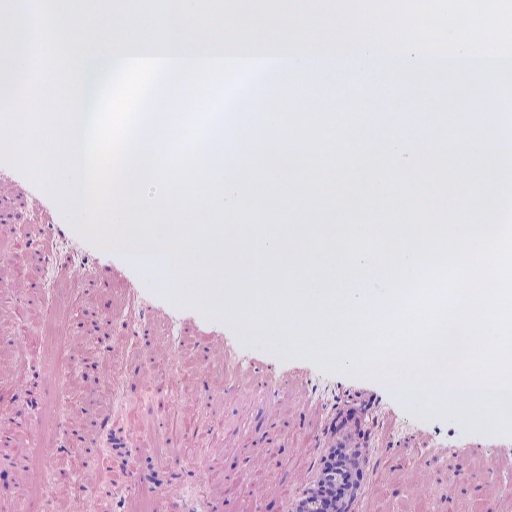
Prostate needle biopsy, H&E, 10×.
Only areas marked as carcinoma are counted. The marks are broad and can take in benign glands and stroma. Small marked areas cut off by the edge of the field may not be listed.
Benign prostatic tissue; no carcinoma.